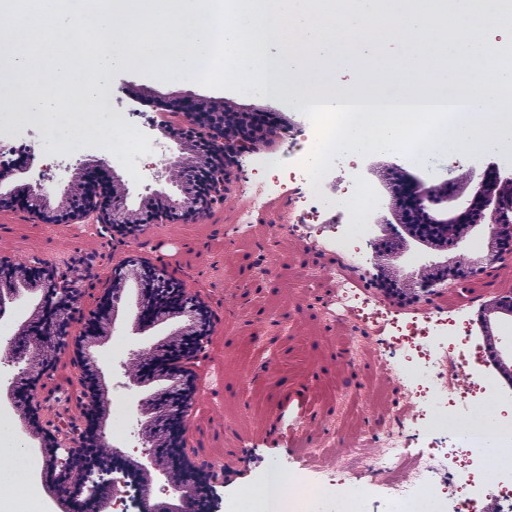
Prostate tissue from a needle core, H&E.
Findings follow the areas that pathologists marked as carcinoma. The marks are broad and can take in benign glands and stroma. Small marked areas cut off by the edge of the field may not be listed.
No carcinoma. Benign prostate.